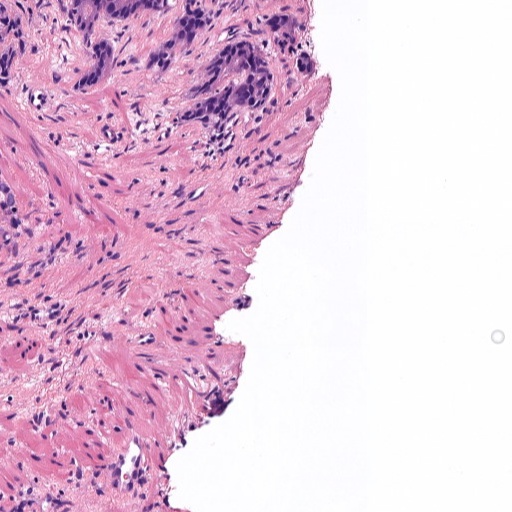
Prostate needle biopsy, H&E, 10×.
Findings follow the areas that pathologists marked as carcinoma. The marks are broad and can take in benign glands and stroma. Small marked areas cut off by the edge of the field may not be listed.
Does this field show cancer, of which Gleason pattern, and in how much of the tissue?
Yes: prostatic adenocarcinoma, Gleason pattern 4.
Pattern 4 in about 20% of the tissue.
No cribriform glands.